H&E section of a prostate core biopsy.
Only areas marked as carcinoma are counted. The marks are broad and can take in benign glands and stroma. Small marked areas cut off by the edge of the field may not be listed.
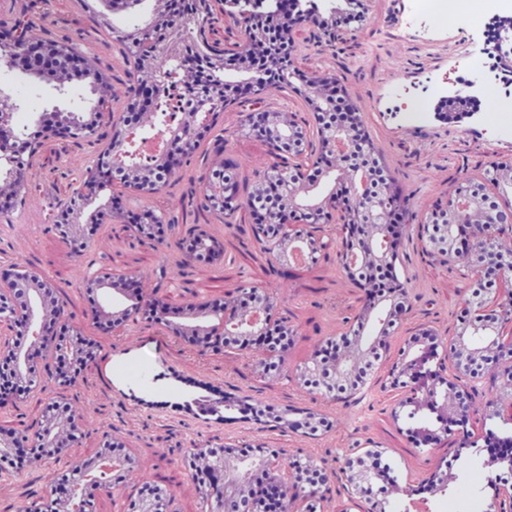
Diagnosis: adenocarcinoma of the prostate
Gleason pattern 4: about 60% of the tissue
Gleason pattern 3: about 5% of the tissue
Cribriform pattern: absent.